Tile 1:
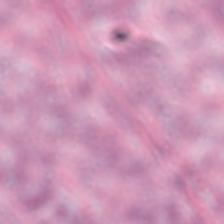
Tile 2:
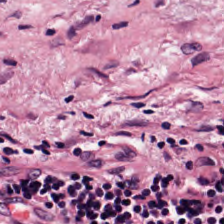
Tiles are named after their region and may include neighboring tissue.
Gastric cancer specimens, H&E, small tiles scanned at 20×.
Tile 1: mucin.
Tile 2: stroma.